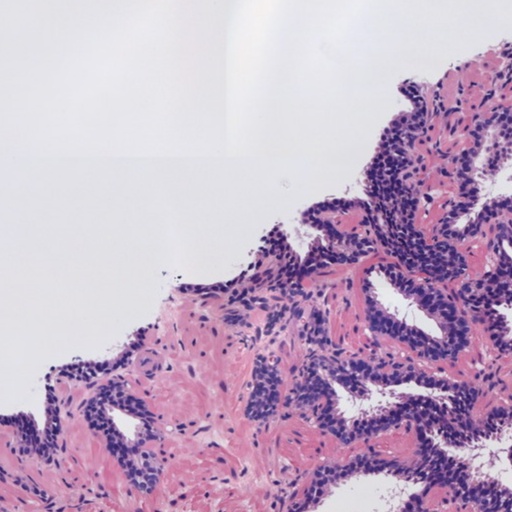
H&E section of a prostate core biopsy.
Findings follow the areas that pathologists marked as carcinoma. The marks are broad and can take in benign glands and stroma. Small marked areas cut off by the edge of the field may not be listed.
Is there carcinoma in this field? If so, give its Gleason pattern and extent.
Benign prostatic tissue; no carcinoma.